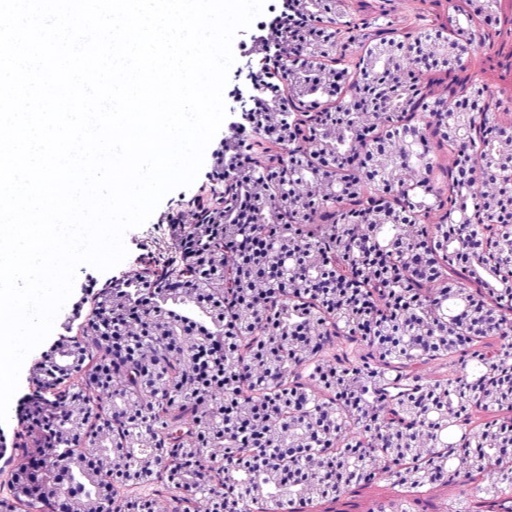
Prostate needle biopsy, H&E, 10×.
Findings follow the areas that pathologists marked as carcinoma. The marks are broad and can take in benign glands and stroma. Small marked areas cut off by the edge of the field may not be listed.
Diagnosis: adenocarcinoma
Gleason pattern 4: nearly all of the tissue
Cribriform pattern: absent.